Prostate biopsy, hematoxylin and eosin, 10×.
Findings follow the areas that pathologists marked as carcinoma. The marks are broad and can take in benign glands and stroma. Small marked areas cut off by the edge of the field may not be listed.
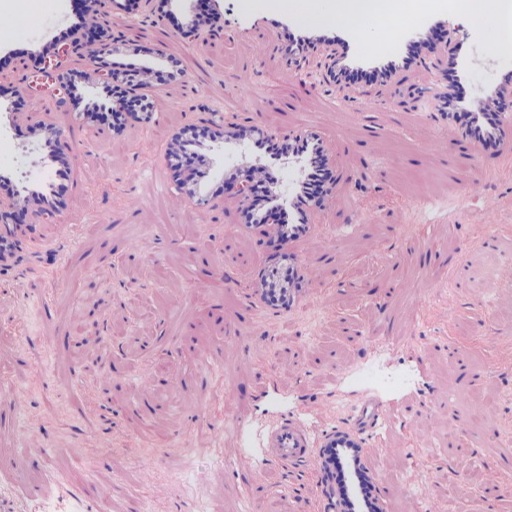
Benign prostatic tissue; no carcinoma.